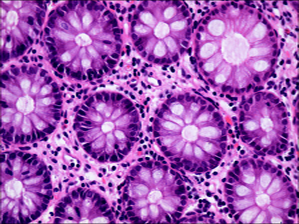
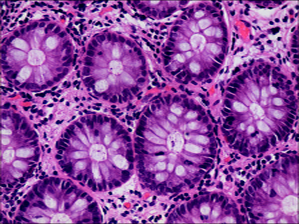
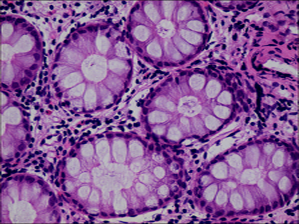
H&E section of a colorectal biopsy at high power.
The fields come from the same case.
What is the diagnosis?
Bland colorectal crypts without dysplasia.